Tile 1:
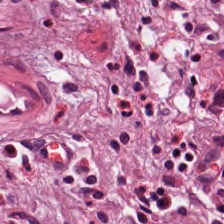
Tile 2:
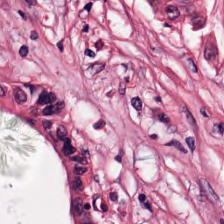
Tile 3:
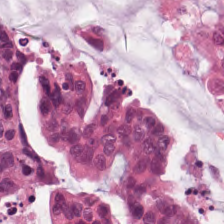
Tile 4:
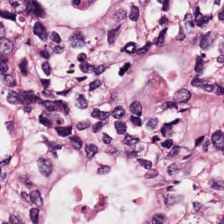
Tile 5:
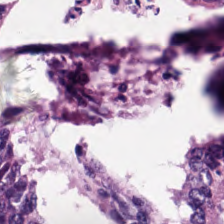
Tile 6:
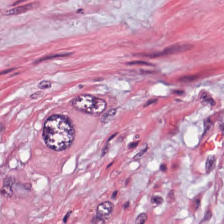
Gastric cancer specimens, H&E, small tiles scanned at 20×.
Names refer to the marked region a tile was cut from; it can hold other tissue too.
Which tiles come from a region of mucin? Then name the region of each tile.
None of them.
Tile 1: stroma.
Tile 2: stroma.
Tile 3: tumor epithelium.
Tile 4: tumor epithelium.
Tile 5: tumor epithelium.
Tile 6: stroma.